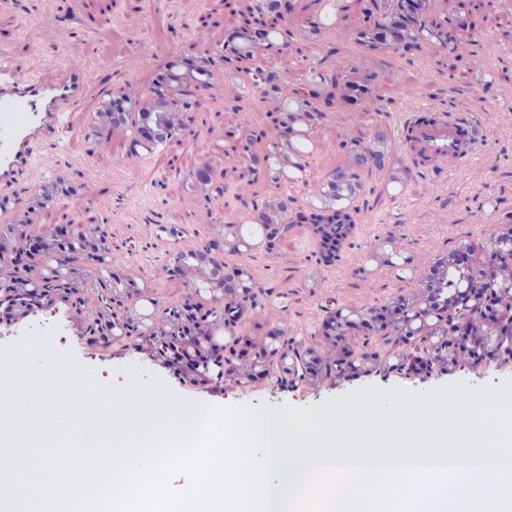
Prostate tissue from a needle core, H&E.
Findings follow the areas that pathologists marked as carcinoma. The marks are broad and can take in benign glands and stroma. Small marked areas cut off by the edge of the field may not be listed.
Prostatic adenocarcinoma, Gleason pattern 4 in about 85% of the tissue.